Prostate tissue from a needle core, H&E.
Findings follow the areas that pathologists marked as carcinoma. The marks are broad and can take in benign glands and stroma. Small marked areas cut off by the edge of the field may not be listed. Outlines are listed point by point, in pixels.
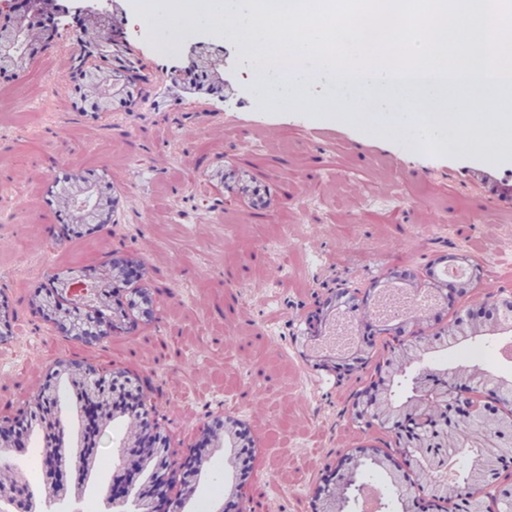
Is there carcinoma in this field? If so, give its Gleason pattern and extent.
Yes: adenocarcinoma, Gleason pattern 3.
Pattern 3 in about 40% of the tissue.
Pattern 3:
174,166 158,165 130,172 115,167 64,169 40,185 44,210 63,243 74,243 108,230 118,235 119,243 108,255 87,256 18,293 8,294 0,289 0,343 12,333 7,319 14,310 29,310 48,318 72,342 90,350 106,345 112,331 124,335 133,333 138,324 146,329 161,325 161,313 150,290 139,286 146,269 127,251 143,236 138,224 144,187
0,16 0,86 12,84 21,77 27,62 57,31 68,39 72,57 62,96 66,109 78,122 105,123 131,114 175,155 195,160 194,167 185,165 203,174 221,192 233,193 247,213 270,213 273,190 248,157 207,156 183,145 168,123 167,113 181,89 201,94 208,101 232,94 214,43 205,45 180,70 170,74 142,60 127,32 114,20 93,11 73,14 63,27 64,11 58,0 15,0
473,252 415,271 373,272 292,323 276,363 280,376 361,372 370,381 369,392 355,389 334,404 332,426 361,440 312,464 299,511 511,511 511,374 477,361 431,364 433,354 496,337 496,352 511,364 511,290 483,304 489,267